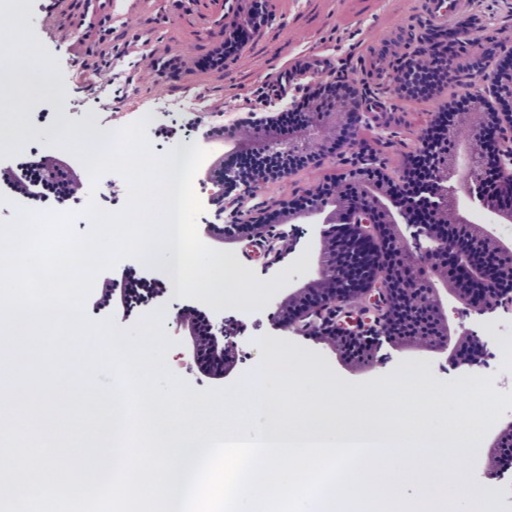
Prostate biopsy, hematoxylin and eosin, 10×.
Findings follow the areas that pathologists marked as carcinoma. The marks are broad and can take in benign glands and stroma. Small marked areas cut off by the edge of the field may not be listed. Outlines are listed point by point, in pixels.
Prostatic adenocarcinoma, Gleason pattern 4 in about 55% of the tissue.
Cribriform pattern: absent.
Pattern 4:
511,0 486,19 429,27 369,78 299,92 271,122 229,134 207,164 208,210 229,233 260,236 322,212 321,260 278,303 278,327 353,378 396,355 447,355 460,311 491,316 511,296 505,225 492,214 511,226